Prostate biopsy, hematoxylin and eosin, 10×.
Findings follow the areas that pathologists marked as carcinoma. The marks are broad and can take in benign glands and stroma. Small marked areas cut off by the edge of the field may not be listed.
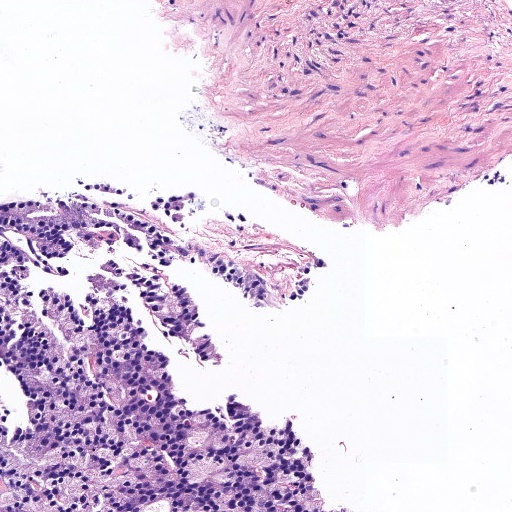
Diagnosis: adenocarcinoma
Gleason pattern 4: about 30% of the tissue
There is a cribriform component.